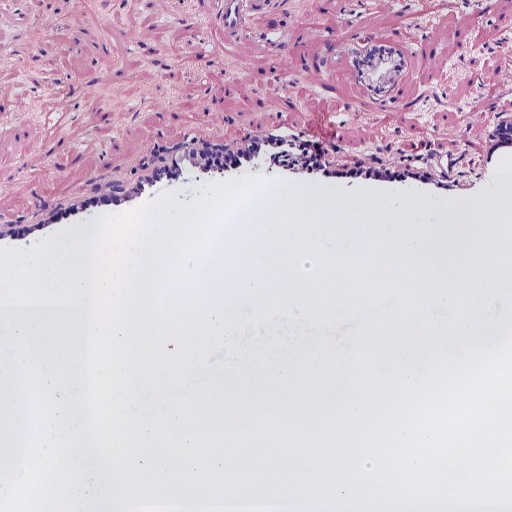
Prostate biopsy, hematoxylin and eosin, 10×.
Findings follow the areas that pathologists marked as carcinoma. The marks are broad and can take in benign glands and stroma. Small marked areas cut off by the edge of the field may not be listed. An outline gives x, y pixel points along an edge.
No carcinoma. Benign prostate.